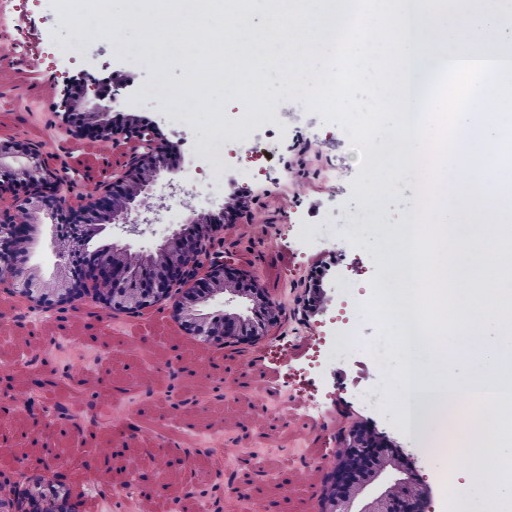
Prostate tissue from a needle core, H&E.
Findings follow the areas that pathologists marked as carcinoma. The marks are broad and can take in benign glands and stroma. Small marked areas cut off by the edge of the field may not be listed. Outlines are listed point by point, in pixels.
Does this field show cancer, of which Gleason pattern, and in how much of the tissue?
Benign prostatic tissue; no carcinoma.